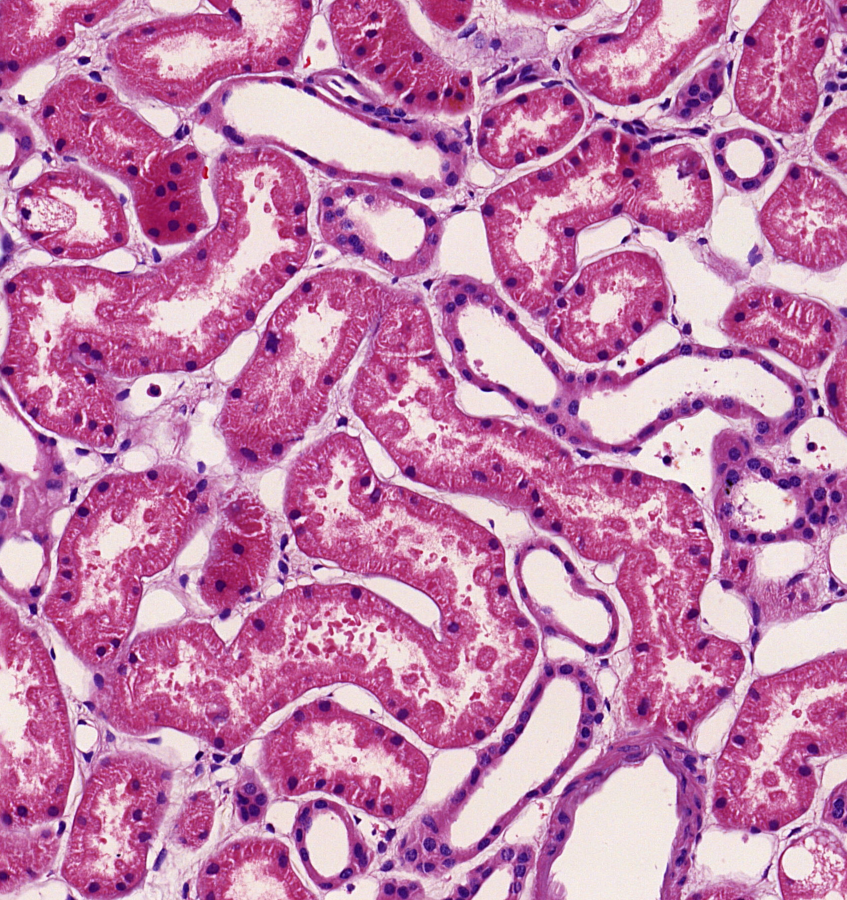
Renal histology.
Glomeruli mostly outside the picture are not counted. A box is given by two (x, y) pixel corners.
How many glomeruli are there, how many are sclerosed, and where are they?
This field holds no glomerulus.